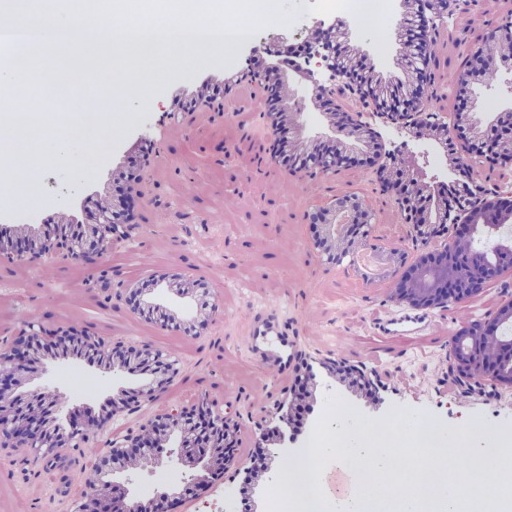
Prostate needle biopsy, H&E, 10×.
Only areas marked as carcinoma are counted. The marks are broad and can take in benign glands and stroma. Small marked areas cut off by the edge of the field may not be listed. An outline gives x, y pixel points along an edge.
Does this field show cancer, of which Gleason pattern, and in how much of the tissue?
Yes: adenocarcinoma of the prostate, Gleason pattern 3.
Pattern 3 in about 10% of the tissue.
Pattern 3:
511,300 511,188 495,189 454,214 423,246 380,250 358,207 334,193 302,202 288,221 288,243 302,260 348,267 365,283 374,310 389,320 413,322 461,305